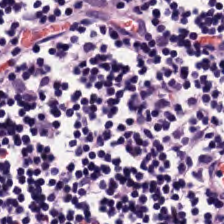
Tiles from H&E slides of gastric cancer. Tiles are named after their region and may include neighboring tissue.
Lymphocyte aggregate.